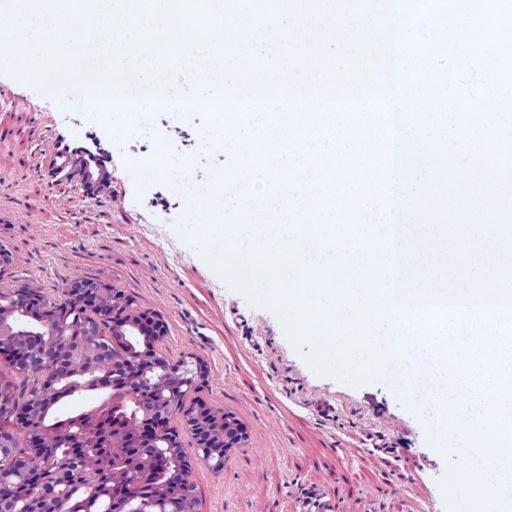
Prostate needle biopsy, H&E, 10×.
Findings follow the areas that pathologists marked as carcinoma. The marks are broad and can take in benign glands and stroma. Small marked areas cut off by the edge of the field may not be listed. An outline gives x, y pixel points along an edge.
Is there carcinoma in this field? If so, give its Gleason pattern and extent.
Yes: adenocarcinoma, Gleason pattern 4.
Pattern 4 in about 45% of the tissue.
Cribriform glands are present.
Pattern 4:
0,284 0,511 206,511 199,473 234,467 255,427 213,392 210,348 187,340 162,353 174,322 92,271